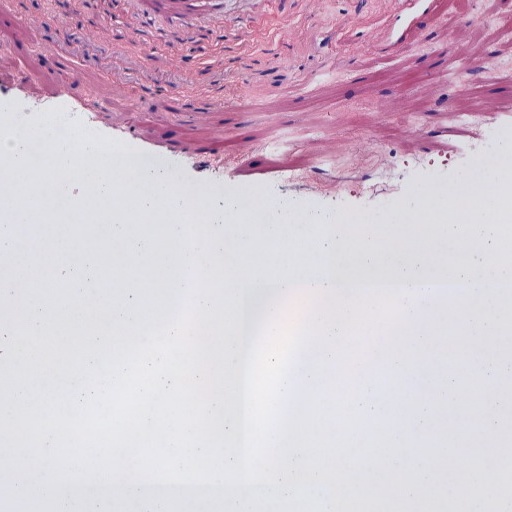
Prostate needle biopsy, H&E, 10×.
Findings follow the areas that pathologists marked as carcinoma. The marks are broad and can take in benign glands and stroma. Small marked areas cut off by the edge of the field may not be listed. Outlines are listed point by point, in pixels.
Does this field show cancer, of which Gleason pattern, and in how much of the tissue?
Benign prostatic tissue; no carcinoma.